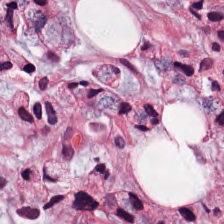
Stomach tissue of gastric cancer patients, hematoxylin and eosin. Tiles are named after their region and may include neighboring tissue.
Tissue type: tumor epithelium.
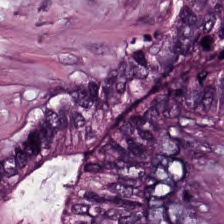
Tissue type: tumor epithelium.